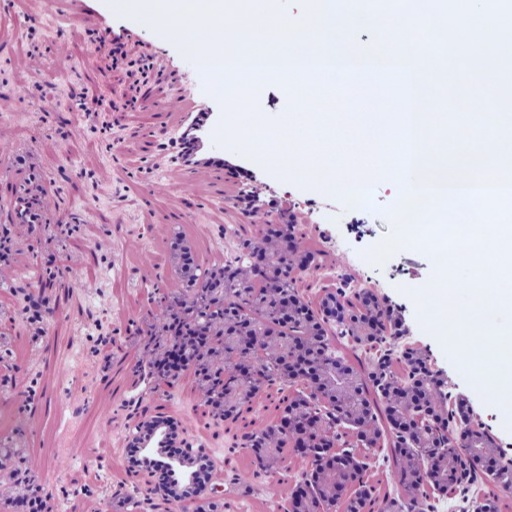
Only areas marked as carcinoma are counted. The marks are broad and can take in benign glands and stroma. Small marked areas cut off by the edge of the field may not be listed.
H&E section of a prostate core biopsy.
Diagnosis: prostatic adenocarcinoma
Gleason pattern 4: about 20% of the tissue